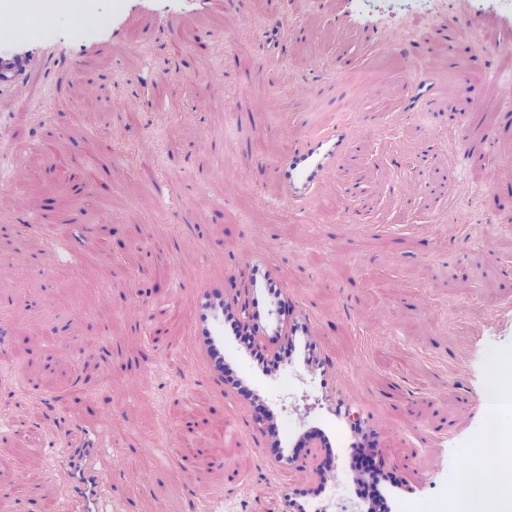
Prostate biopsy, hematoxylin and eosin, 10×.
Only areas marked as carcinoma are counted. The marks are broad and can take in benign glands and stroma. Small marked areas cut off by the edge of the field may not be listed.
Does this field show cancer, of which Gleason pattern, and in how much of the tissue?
No carcinoma. Benign prostate.